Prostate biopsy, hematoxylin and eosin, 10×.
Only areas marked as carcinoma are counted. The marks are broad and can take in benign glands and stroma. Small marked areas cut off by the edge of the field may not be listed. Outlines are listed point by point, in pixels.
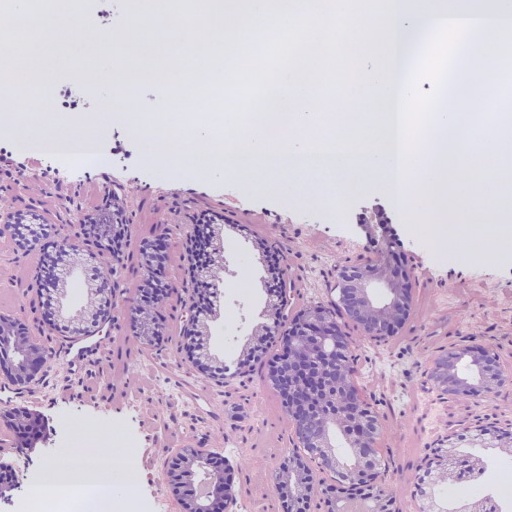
Diagnosis: adenocarcinoma of the prostate
Gleason pattern 3: about 70% of the tissue
Pattern 3:
(0, 173) (0, 248) (18, 253) (19, 262) (36, 271) (11, 304) (0, 304) (5, 511) (23, 489) (27, 459) (55, 431) (54, 420) (29, 405) (29, 391) (54, 372) (60, 345) (102, 345) (114, 334) (123, 334) (141, 360) (171, 355) (213, 399) (210, 421) (193, 418) (156, 481) (160, 511) (244, 511) (240, 453) (253, 418) (242, 398) (256, 380) (289, 439) (276, 469) (284, 511) (504, 511) (490, 491) (459, 504) (438, 502) (439, 486) (480, 480) (490, 469) (490, 453) (511, 459) (511, 369) (483, 326) (463, 326) (446, 337) (415, 399) (419, 410) (460, 407) (463, 416) (440, 426) (417, 452) (419, 468) (403, 498) (389, 501) (383, 494) (392, 407) (370, 407) (354, 389) (352, 368) (370, 345) (395, 345) (409, 332) (407, 286) (421, 269) (381, 213) (364, 209) (352, 216) (350, 234) (360, 253) (348, 275) (294, 315) (299, 293) (276, 237) (242, 205) (210, 205) (180, 226) (164, 216) (155, 221) (145, 190) (131, 182) (93, 194) (82, 173)